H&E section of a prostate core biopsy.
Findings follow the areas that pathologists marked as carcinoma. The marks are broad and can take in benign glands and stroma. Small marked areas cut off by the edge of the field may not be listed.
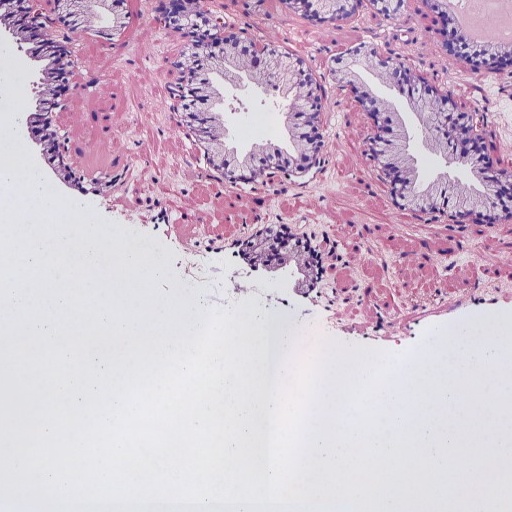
Benign prostatic tissue; no carcinoma.